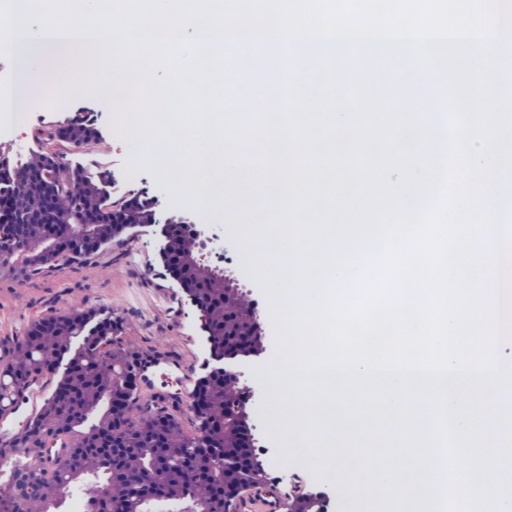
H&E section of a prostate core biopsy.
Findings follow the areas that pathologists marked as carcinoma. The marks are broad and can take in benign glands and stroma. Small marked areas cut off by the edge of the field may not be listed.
Diagnosis: adenocarcinoma of the prostate
Gleason pattern 4: about 65% of the tissue